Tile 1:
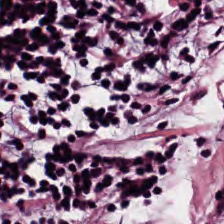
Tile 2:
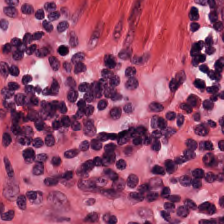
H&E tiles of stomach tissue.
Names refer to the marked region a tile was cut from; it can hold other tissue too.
Tile 1: lymphocyte aggregate.
Tile 2: lymphocyte aggregate.